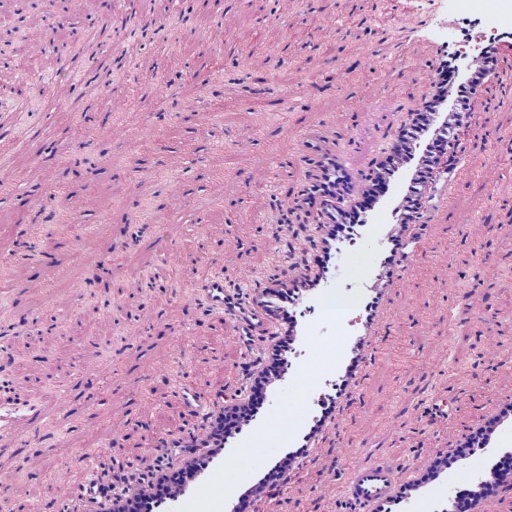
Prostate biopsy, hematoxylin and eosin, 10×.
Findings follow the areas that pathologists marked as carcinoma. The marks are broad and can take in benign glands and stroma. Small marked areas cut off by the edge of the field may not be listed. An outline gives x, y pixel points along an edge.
No carcinoma. Benign prostate.